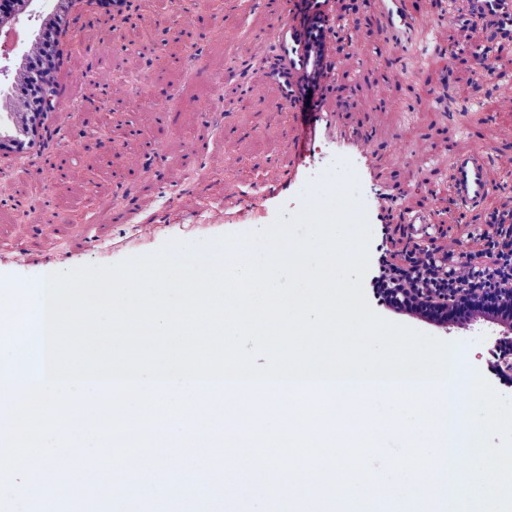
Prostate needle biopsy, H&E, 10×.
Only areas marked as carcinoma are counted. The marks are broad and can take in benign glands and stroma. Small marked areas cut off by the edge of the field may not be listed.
No carcinoma. Benign prostate.